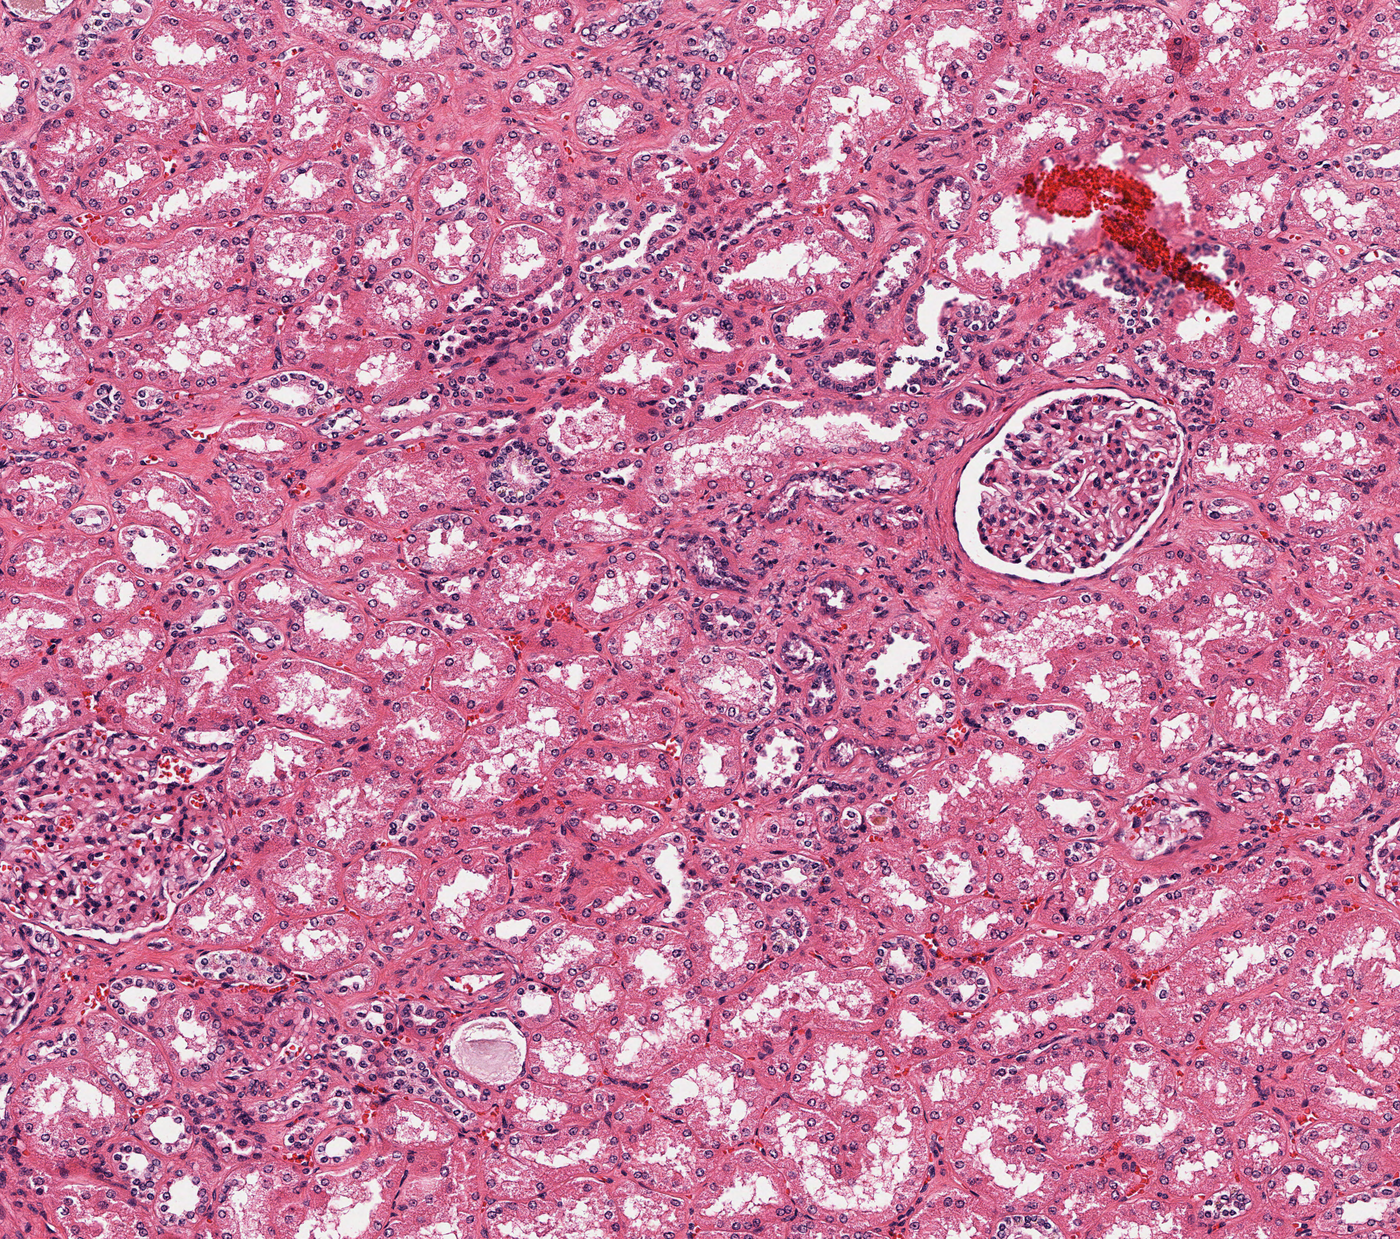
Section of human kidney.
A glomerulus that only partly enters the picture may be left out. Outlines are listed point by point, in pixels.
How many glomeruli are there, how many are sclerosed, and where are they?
2 glomeruli, none sclerosed.
Normal:
- 88,718 0,776 0,897 38,926 122,946 162,928 229,868 231,820 174,750 135,726 (cut by the edge)
- 1179,405 1135,385 1038,384 994,405 938,485 940,532 964,576 1009,593 1058,597 1105,586 1135,563 1172,517 1190,472